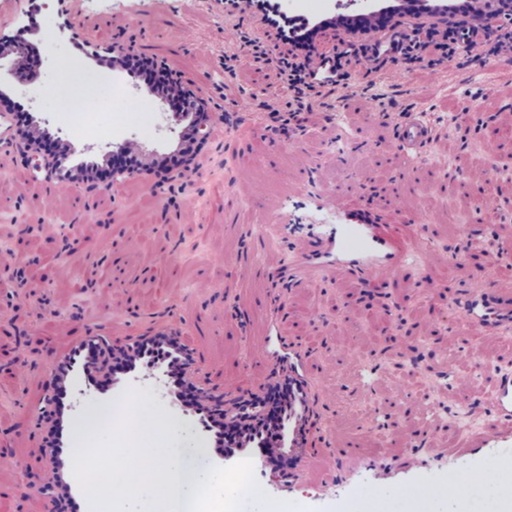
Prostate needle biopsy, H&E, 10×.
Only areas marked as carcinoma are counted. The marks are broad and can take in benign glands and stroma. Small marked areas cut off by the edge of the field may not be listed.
Benign prostatic tissue; no carcinoma.